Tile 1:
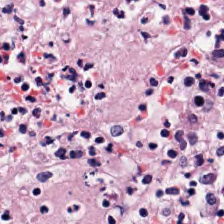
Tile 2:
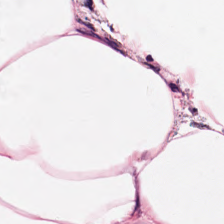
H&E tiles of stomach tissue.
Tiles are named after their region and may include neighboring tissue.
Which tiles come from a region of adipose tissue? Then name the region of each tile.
Tile 2.
Tile 1: debris.
Tile 2: adipose tissue.